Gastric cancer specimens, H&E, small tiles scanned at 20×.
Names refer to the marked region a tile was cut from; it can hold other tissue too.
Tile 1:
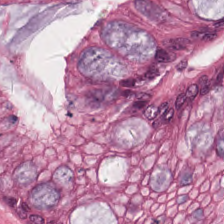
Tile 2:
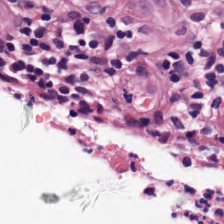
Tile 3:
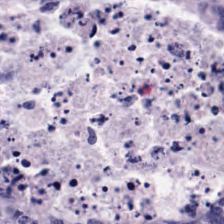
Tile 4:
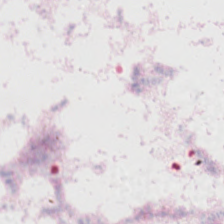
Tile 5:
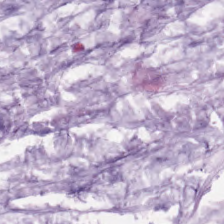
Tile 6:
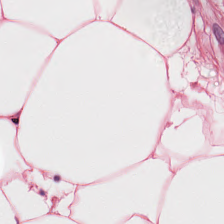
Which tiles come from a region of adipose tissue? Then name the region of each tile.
Tile 6.
Tile 1: normal gastric mucosa.
Tile 2: lymphocyte aggregate.
Tile 3: debris.
Tile 4: mucin.
Tile 5: mucin.
Tile 6: adipose tissue.